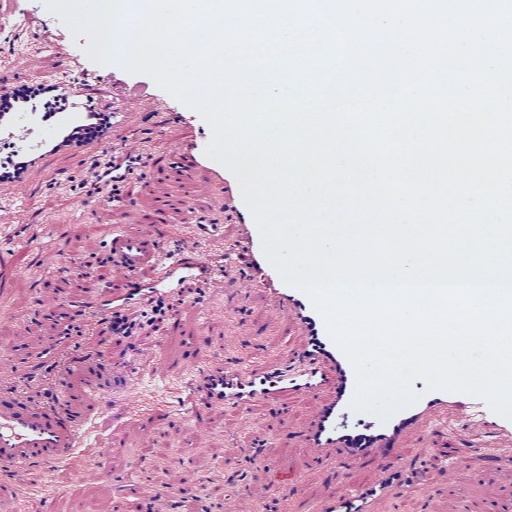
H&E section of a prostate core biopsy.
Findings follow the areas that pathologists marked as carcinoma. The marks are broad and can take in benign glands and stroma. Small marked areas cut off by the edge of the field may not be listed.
No carcinoma. Benign prostate.